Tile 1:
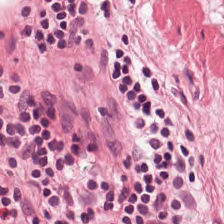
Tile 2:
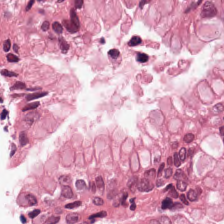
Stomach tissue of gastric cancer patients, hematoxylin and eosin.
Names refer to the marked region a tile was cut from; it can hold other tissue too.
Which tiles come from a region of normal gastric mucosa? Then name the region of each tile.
Tile 2.
Tile 1: lymphocyte aggregate.
Tile 2: normal gastric mucosa.